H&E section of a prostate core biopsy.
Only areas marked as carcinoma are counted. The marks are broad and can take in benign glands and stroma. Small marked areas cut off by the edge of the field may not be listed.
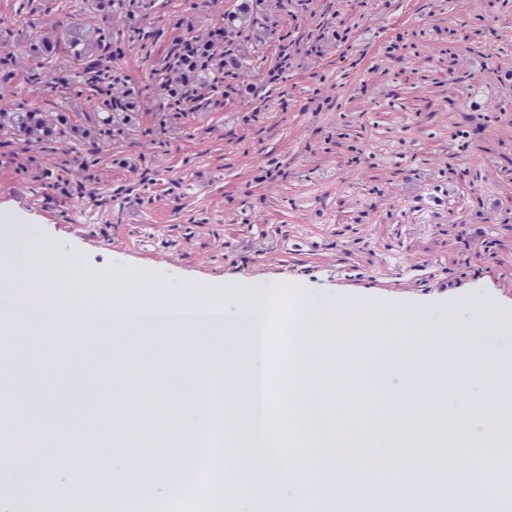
Diagnosis: prostatic adenocarcinoma
Gleason pattern 5: nearly all of the tissue